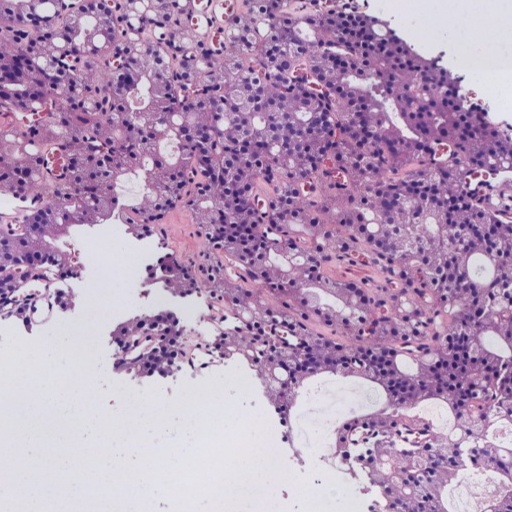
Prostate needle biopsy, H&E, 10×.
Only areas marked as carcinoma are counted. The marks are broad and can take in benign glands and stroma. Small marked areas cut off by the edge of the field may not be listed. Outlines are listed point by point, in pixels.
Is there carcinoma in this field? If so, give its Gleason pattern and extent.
Yes: adenocarcinoma of the prostate, Gleason pattern 4.
Pattern 4 in nearly all of the tissue.
Pattern 4:
0,0 0,323 62,314 66,235 120,224 182,305 118,334 114,367 250,363 283,435 306,382 363,379 379,398 339,447 363,495 511,511 511,138 358,0